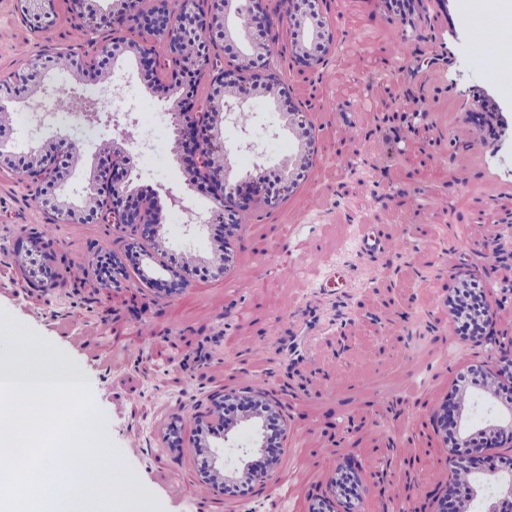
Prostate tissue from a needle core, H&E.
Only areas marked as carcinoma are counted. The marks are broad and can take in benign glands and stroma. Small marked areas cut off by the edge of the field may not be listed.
No carcinoma. Benign prostate.